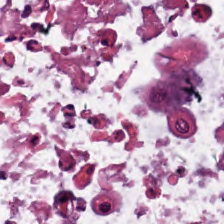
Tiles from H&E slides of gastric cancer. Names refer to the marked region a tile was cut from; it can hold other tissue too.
Tissue type: debris.
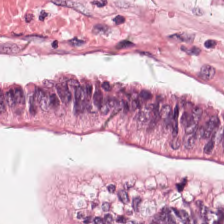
Tissue type: normal mucosa.
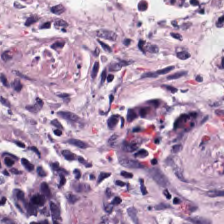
Tissue type: stroma.
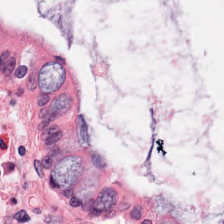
Tissue type: mucus.